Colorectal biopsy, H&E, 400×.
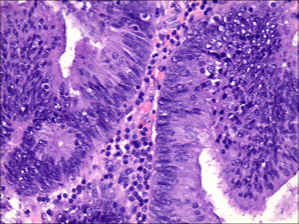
This is high-grade dysplasia (intraepithelial neoplasia).